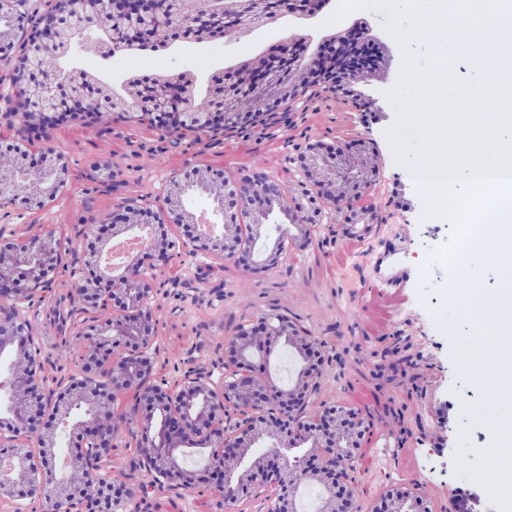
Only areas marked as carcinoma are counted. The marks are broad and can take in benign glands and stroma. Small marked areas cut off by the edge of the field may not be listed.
Prostate tissue from a needle core, H&E.
Adenocarcinoma, Gleason pattern 3 in about 65% of the tissue.